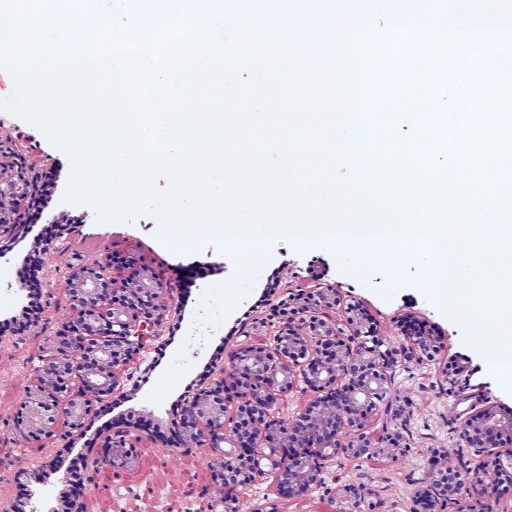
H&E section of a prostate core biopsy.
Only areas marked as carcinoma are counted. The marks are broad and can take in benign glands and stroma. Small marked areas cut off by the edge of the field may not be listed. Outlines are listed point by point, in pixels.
Adenocarcinoma, Gleason pattern 4 in about 15% of the tissue.
No cribriform glands.
Pattern 4:
382,346 348,337 321,341 301,371 299,404 285,411 259,399 241,407 232,423 237,451 201,478 206,499 249,504 239,511 319,511 309,507 305,496 331,462 352,458 392,466 407,461 413,440 394,426 346,433 371,426 388,410 394,393 387,376 392,364